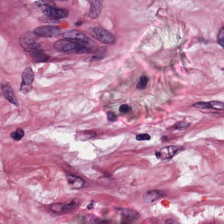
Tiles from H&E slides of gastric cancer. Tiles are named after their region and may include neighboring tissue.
Stroma.
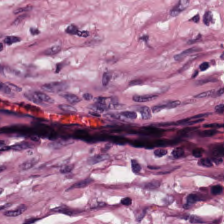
Stroma.
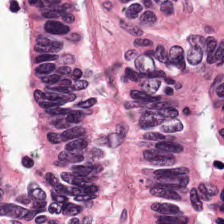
Tumor epithelium.
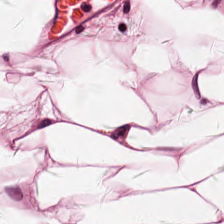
Adipose tissue.